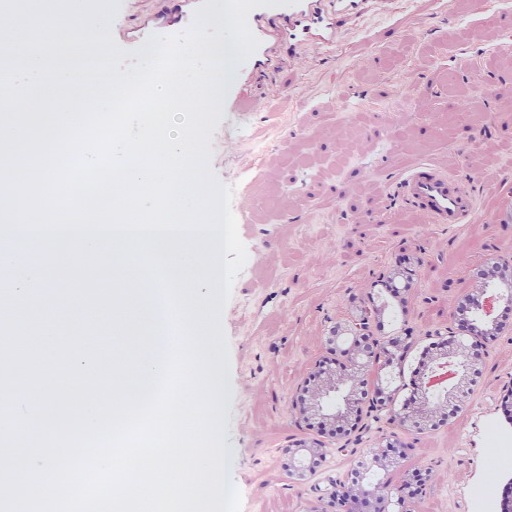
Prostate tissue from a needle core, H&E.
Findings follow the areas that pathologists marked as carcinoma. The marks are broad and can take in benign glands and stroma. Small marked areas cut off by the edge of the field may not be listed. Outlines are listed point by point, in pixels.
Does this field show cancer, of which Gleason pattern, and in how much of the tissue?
Yes: prostatic adenocarcinoma, Gleason pattern 3.
Pattern 3 in about 30% of the tissue.
Pattern 3:
511,255 476,260 432,326 416,321 421,278 408,260 343,294 344,314 330,317 323,351 291,392 302,434 286,440 278,467 309,486 293,511 427,511 435,469 421,464 419,443 456,419 509,317